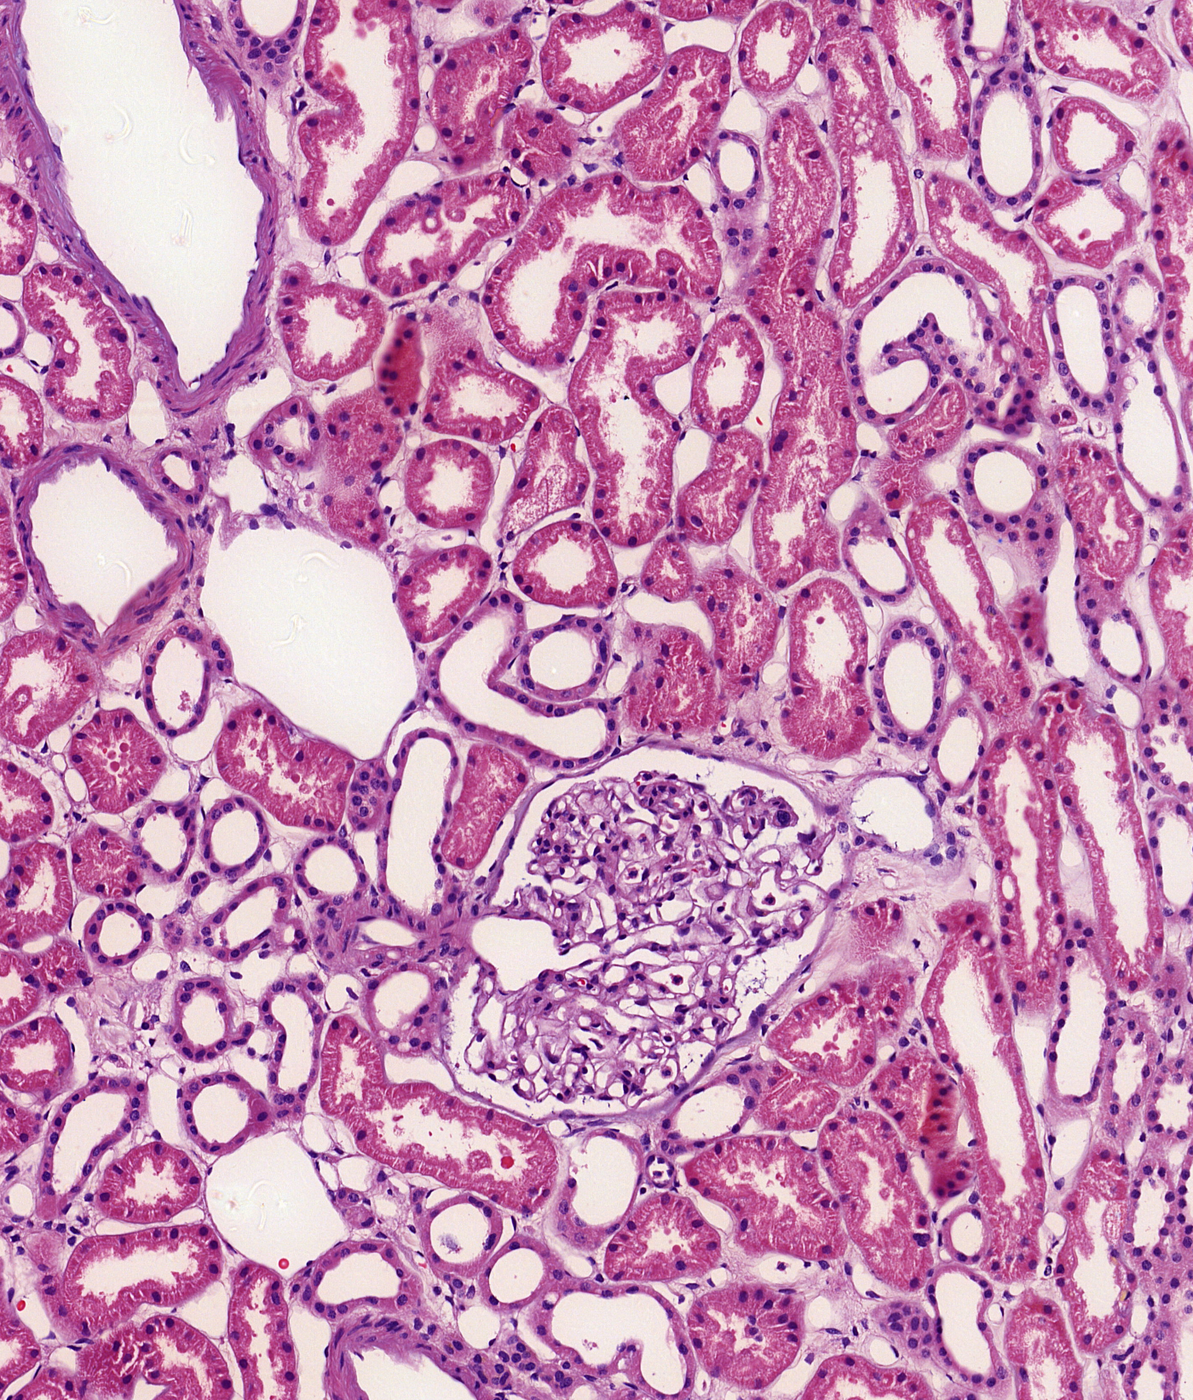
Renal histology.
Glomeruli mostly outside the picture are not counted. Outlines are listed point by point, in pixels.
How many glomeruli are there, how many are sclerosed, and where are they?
One non-sclerosed glomerulus.
Non-sclerosed:
- (789, 767) (625, 717) (542, 773) (439, 942) (430, 1047) (500, 1117) (601, 1120) (695, 1083) (772, 1018) (834, 926) (855, 840)